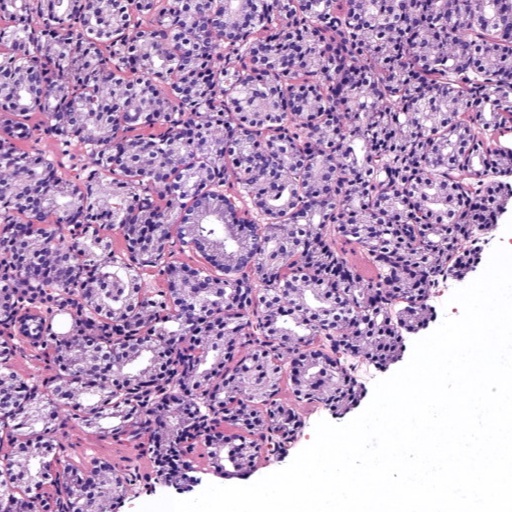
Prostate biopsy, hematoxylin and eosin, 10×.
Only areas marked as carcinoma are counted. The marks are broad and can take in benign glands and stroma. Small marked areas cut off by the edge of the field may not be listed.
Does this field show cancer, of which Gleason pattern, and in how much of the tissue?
Yes: prostatic adenocarcinoma, Gleason pattern 4.
Pattern 4 in nearly all of the tissue.